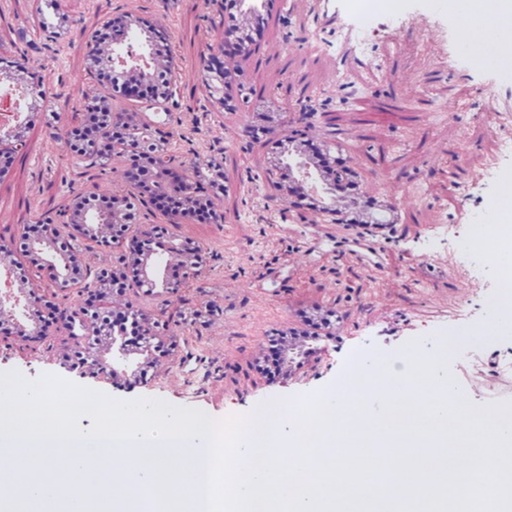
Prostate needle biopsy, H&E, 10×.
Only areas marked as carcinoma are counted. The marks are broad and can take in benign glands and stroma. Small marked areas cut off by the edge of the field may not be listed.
Adenocarcinoma, Gleason pattern 4 in about 75% of the tissue.